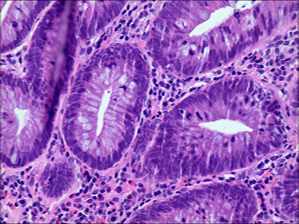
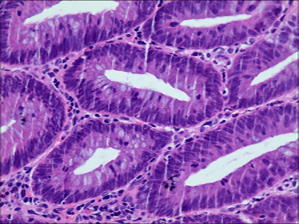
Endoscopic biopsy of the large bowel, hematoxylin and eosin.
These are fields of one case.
This is low-grade intraepithelial neoplasia.